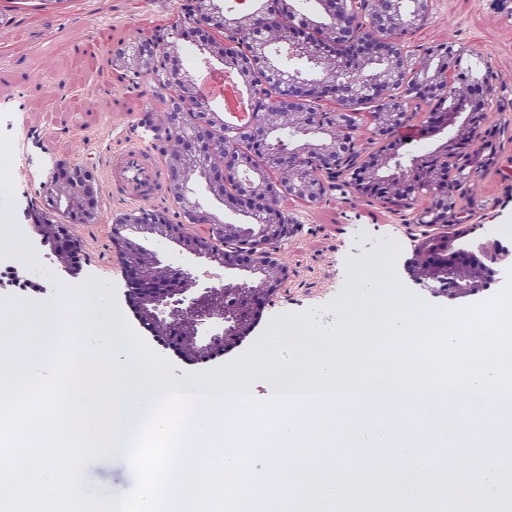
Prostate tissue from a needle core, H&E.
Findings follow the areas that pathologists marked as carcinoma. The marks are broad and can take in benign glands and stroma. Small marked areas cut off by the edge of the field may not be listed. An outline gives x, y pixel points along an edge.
Adenocarcinoma, Gleason pattern 3 in about 75% of the tissue.
Pattern 3:
26,185 46,218 108,242 150,339 204,366 239,349 288,269 282,242 306,221 286,208 292,196 356,194 397,219 435,300 498,285 500,251 453,246 508,154 511,63 452,34 440,0 129,0 164,17 102,43 104,77 157,123 164,199 114,214 75,163